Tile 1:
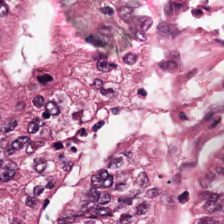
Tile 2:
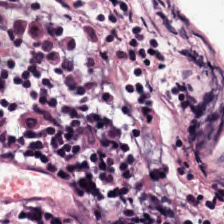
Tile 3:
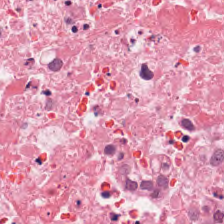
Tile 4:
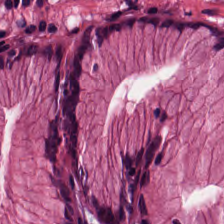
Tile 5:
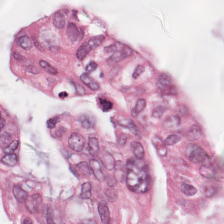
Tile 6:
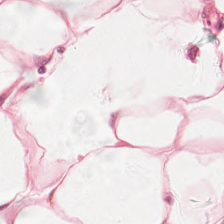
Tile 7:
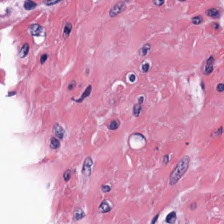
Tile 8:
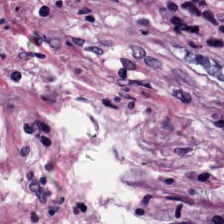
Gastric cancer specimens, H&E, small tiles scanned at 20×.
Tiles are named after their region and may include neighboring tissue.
Tile 1: tumor epithelium.
Tile 2: lymphocyte aggregate.
Tile 3: debris.
Tile 4: normal mucosa.
Tile 5: tumor epithelium.
Tile 6: adipose tissue.
Tile 7: muscle.
Tile 8: stroma.